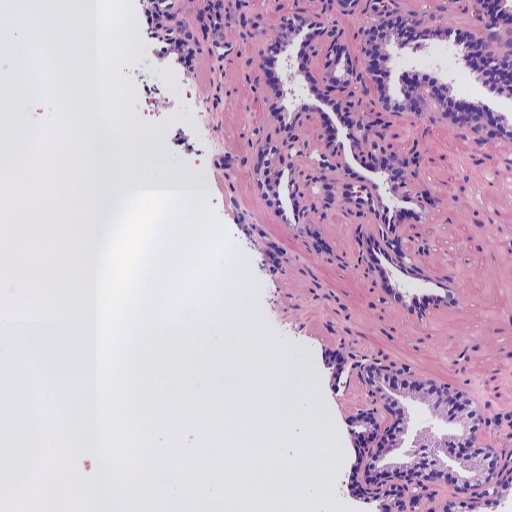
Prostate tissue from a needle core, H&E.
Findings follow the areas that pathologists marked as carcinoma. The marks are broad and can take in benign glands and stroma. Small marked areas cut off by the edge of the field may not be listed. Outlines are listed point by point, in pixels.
No carcinoma. Benign prostate.